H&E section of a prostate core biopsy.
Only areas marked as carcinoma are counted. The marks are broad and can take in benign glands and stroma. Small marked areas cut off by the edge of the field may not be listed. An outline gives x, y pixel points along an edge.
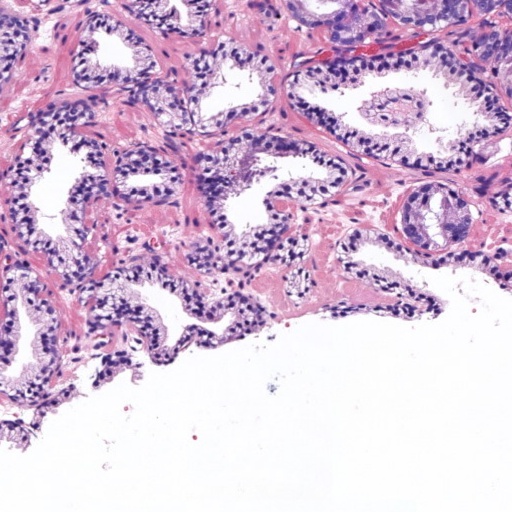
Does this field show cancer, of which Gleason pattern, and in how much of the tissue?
Yes: prostatic adenocarcinoma, Gleason pattern 3.
Pattern 3 in about 10% of the tissue.
Pattern 3:
(269, 0) (287, 29) (312, 47) (328, 48) (335, 54) (376, 43) (390, 32) (383, 15) (368, 0)
(379, 0) (407, 36) (402, 39) (439, 34) (456, 40) (511, 107) (511, 0)
(458, 177) (413, 177) (392, 191) (387, 213) (396, 239) (416, 253) (431, 254) (469, 238) (479, 216) (478, 200)